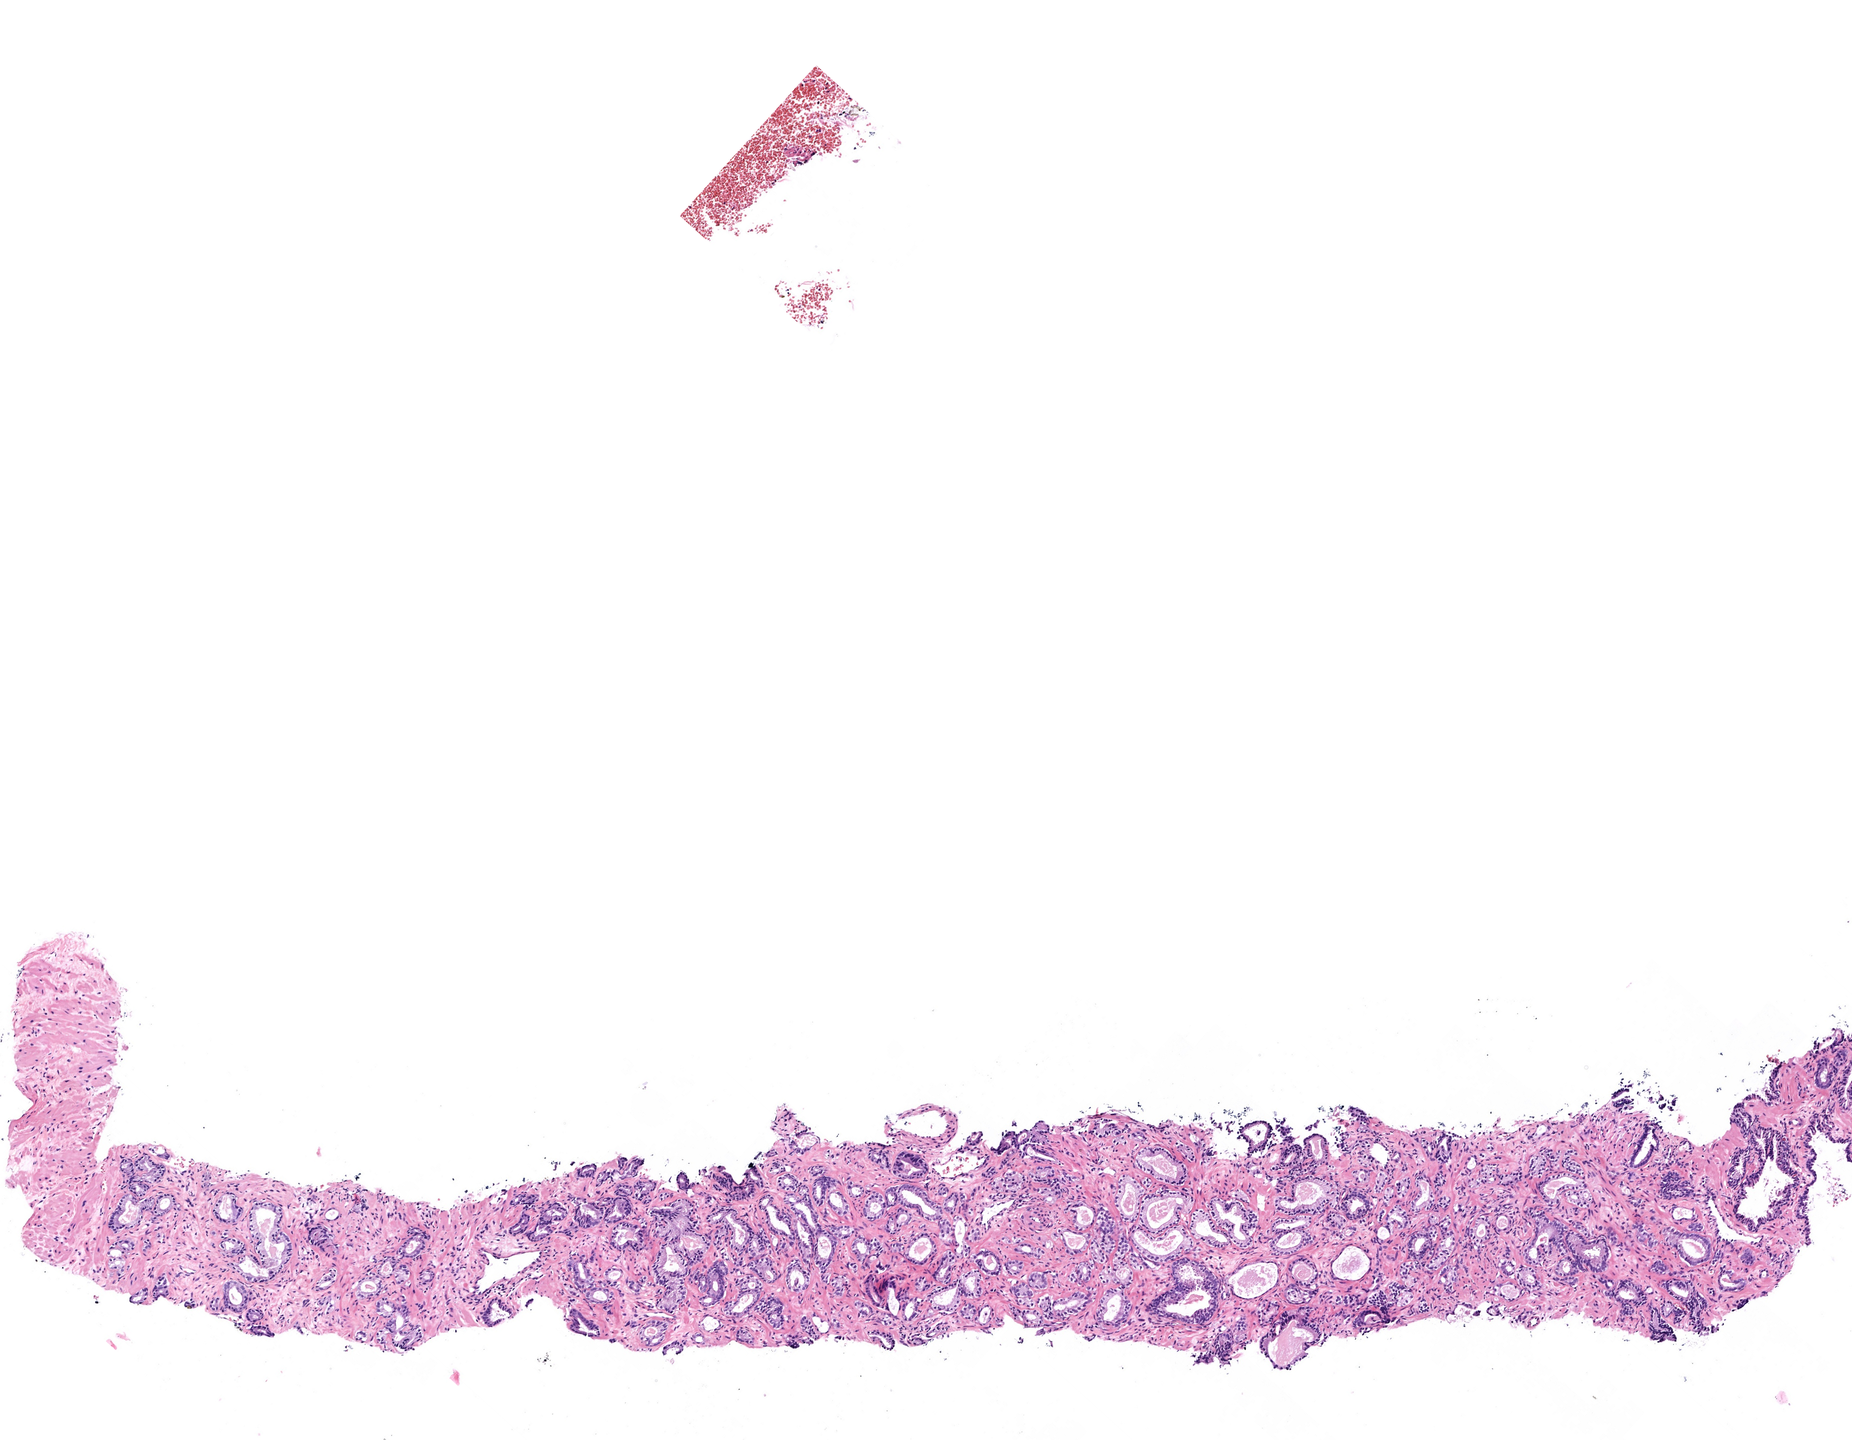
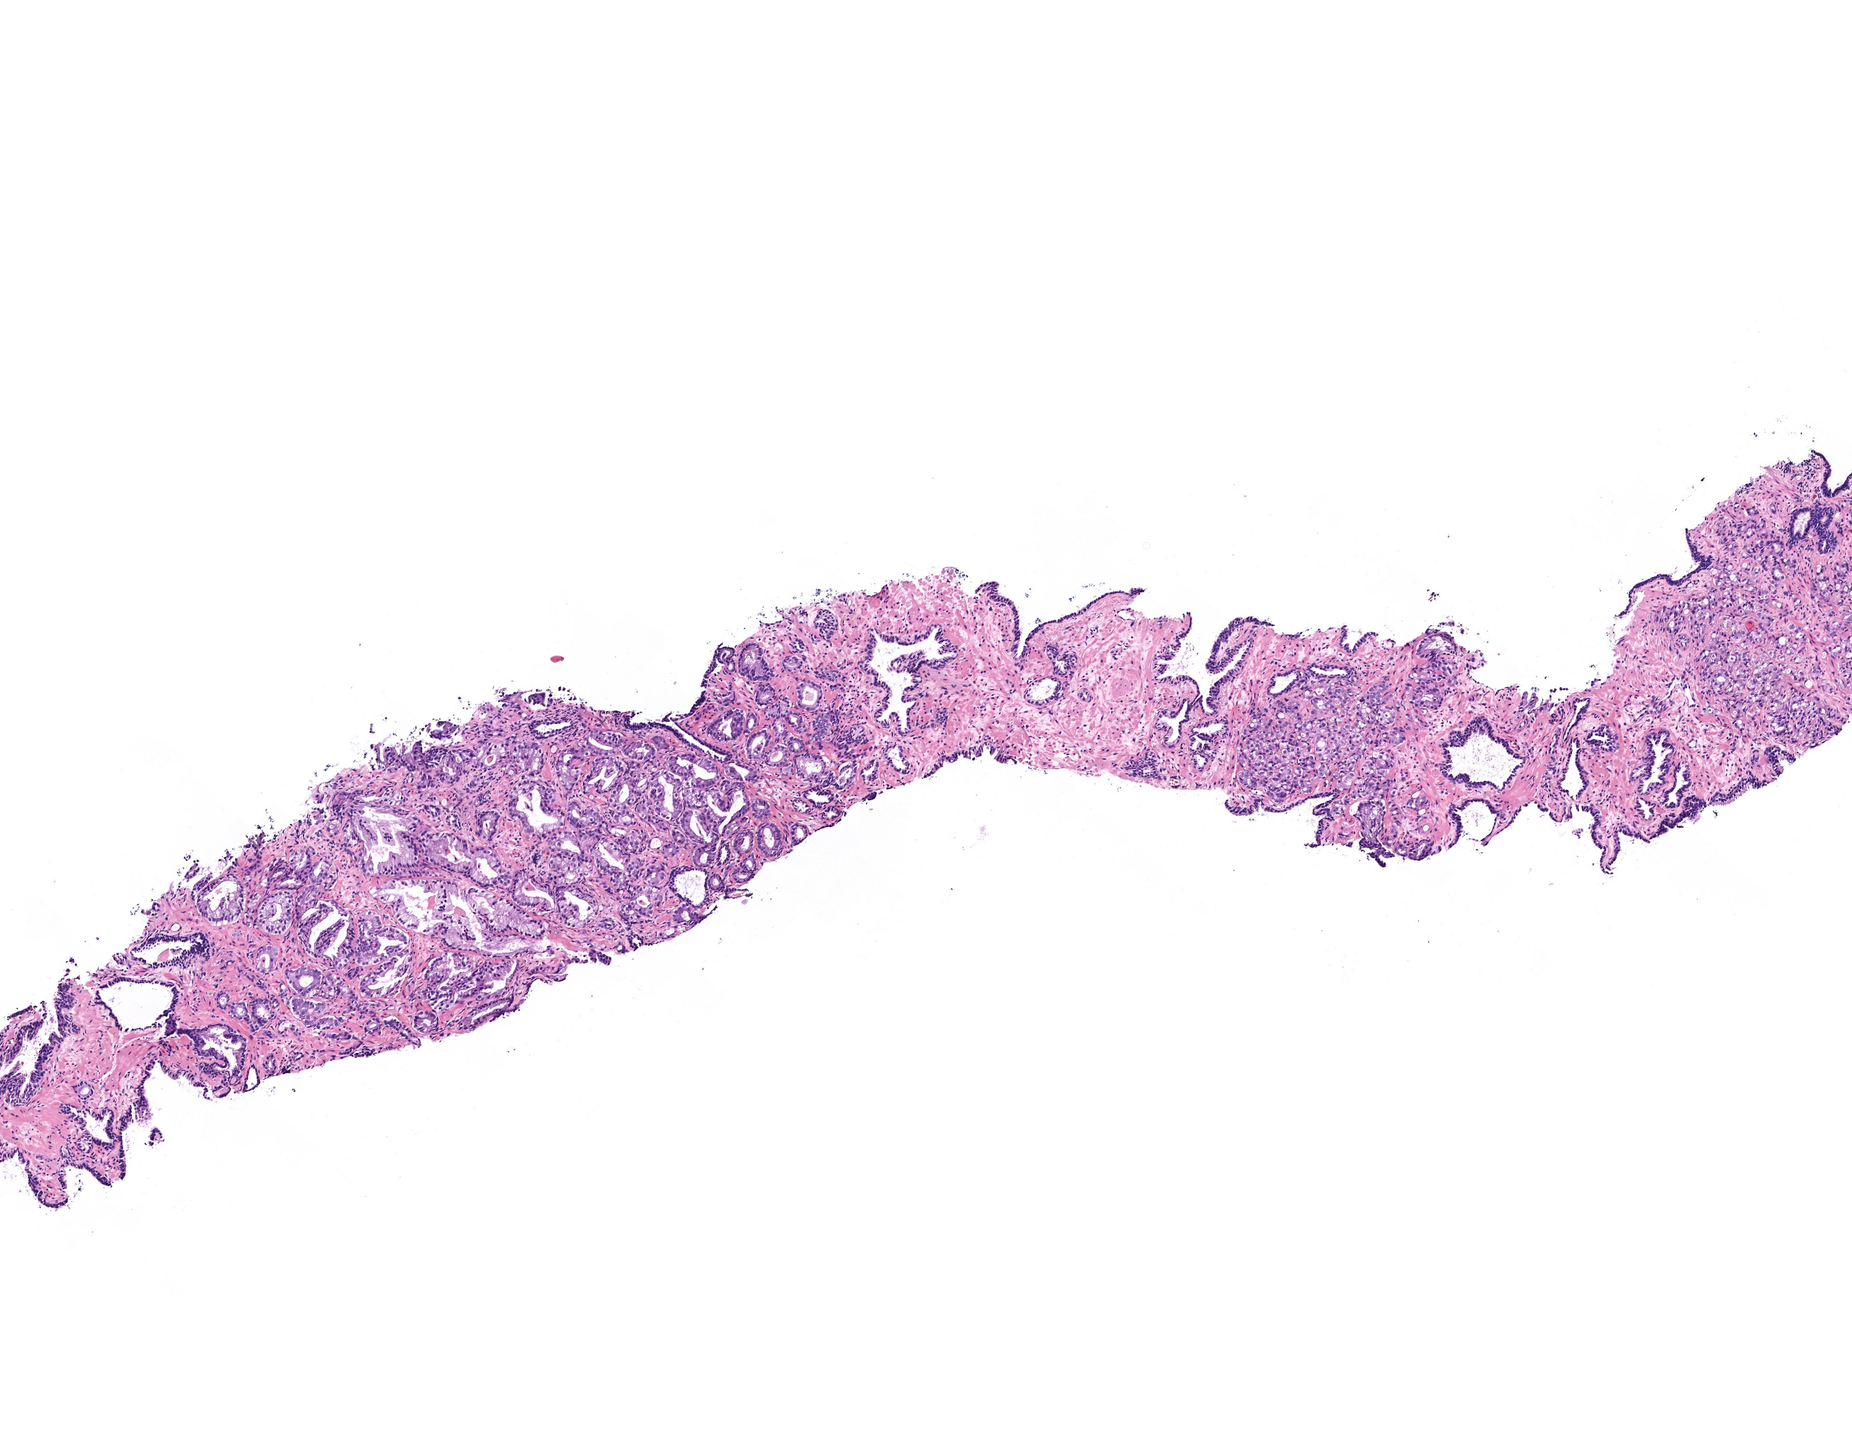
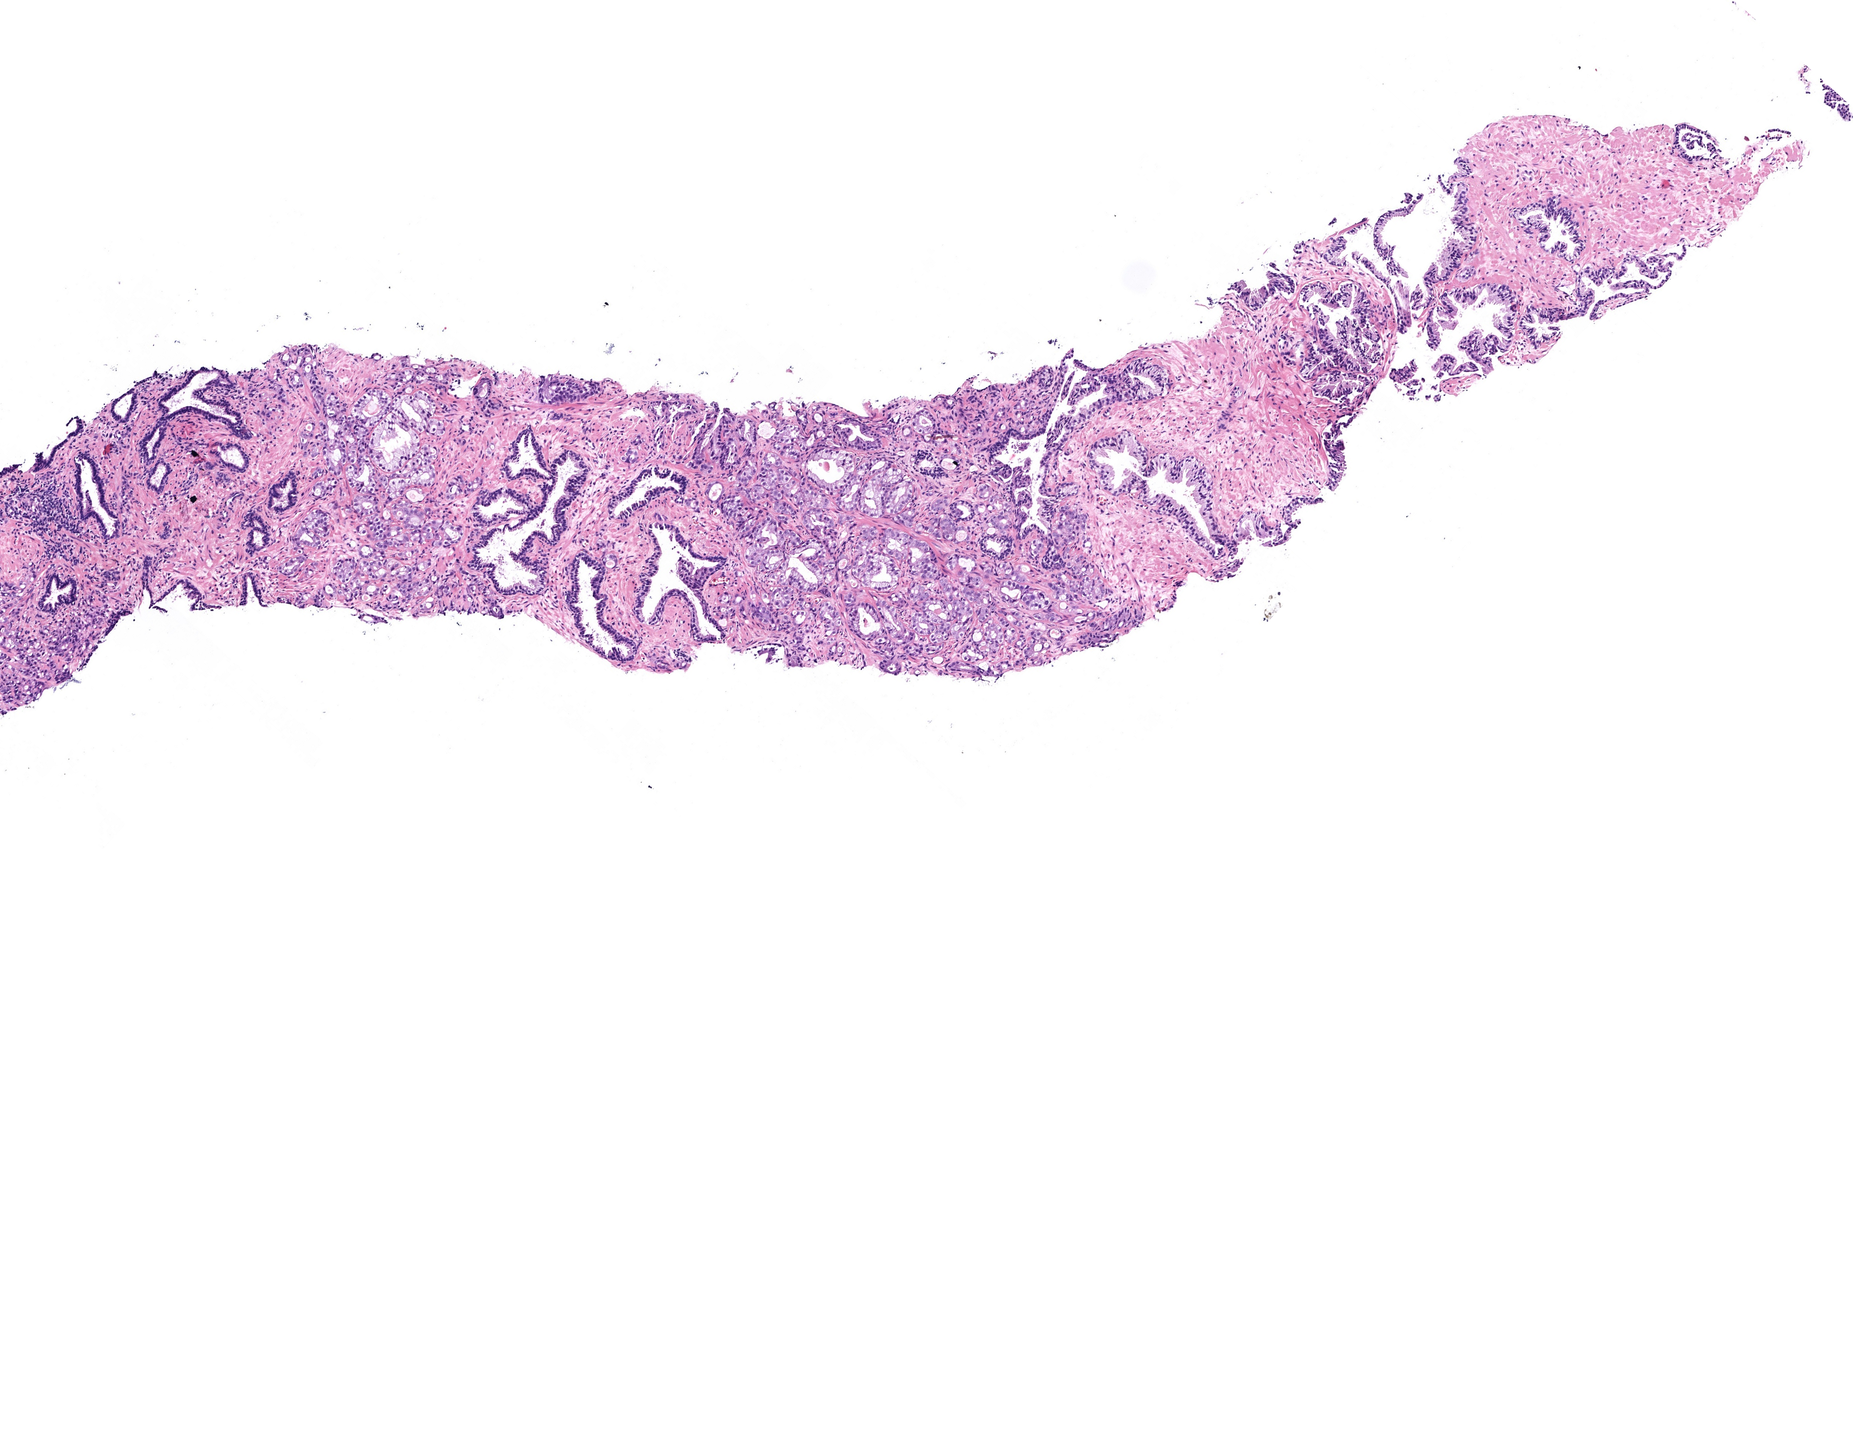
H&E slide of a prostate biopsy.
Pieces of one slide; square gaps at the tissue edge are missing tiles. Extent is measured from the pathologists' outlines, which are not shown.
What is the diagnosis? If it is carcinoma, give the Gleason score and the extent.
Adenocarcinoma of the prostate. The tumor in these pieces is Gleason patterns 4 and 3 and involves about 20% of the tissue.
The biopsy was reported as Gleason score 3+5=8, grade group 4.